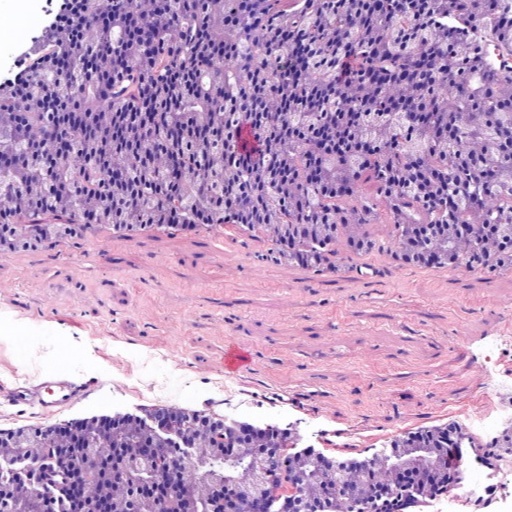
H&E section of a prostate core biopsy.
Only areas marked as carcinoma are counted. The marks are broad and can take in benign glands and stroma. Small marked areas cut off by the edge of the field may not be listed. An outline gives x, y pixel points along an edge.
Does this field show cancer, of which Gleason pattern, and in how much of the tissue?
Yes: adenocarcinoma, Gleason pattern 4.
Pattern 4 in about 50% of the tissue.
There is a cribriform component.
Pattern 4:
(0, 103) (0, 247) (271, 231) (274, 268) (511, 257) (511, 0) (76, 0)